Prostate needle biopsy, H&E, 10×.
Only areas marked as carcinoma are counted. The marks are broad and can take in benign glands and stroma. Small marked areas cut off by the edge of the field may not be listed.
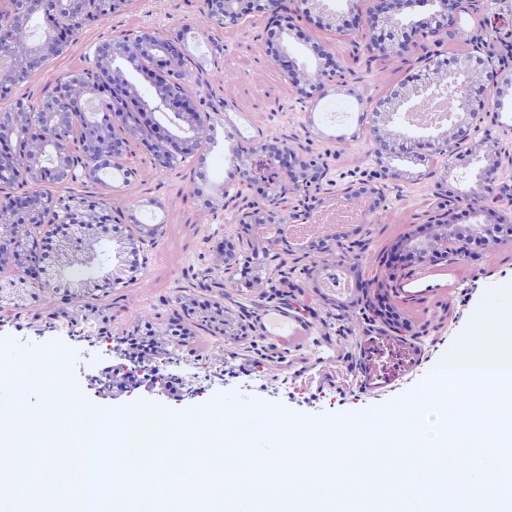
Prostatic adenocarcinoma, Gleason pattern 3 in nearly all of the tissue.